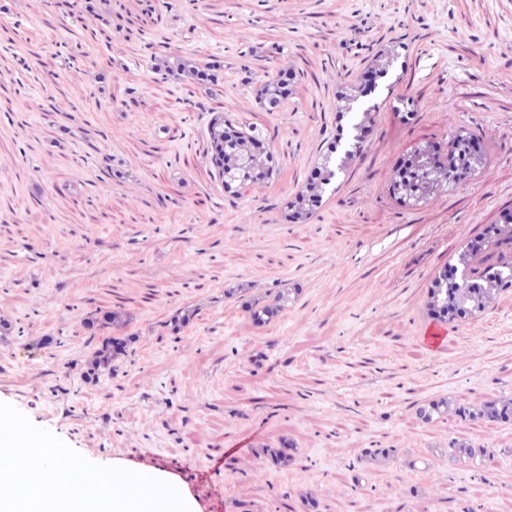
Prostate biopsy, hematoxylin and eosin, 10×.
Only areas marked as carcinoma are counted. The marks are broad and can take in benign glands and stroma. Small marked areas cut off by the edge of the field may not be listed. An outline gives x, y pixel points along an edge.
Diagnosis: prostatic adenocarcinoma
Gleason pattern 5: about 15% of the tissue
Gleason pattern 4: under 5% of the tissue
Pattern 5:
(308, 298) (302, 278) (273, 272) (207, 284) (126, 315) (115, 306) (95, 306) (55, 326) (19, 336) (13, 332) (22, 320) (0, 312) (0, 345) (12, 354) (35, 359) (71, 350) (69, 377) (79, 393) (88, 395) (109, 387) (154, 347) (189, 342) (215, 330) (226, 316) (234, 316) (241, 330) (266, 331) (294, 314)
(0, 0) (0, 36) (55, 68) (118, 87) (150, 113) (216, 116) (219, 107) (277, 119) (296, 111) (306, 94) (303, 68) (292, 60) (176, 57) (126, 26) (108, 0)
(245, 440) (245, 449) (270, 470) (287, 472) (302, 460) (300, 455) (304, 447) (303, 439) (293, 431) (279, 432) (271, 440) (261, 440) (254, 436)
(446, 441) (443, 449) (443, 461) (445, 465) (454, 468) (465, 468) (468, 470) (470, 468) (482, 466) (490, 467) (489, 461) (493, 450) (488, 444) (480, 442) (479, 440) (462, 437) (459, 434) (452, 436)
Pattern 4:
(211, 117) (202, 134) (202, 163) (215, 197) (243, 195) (245, 199) (251, 192) (272, 186) (281, 175) (286, 154) (279, 127) (258, 117) (225, 116) (240, 114)